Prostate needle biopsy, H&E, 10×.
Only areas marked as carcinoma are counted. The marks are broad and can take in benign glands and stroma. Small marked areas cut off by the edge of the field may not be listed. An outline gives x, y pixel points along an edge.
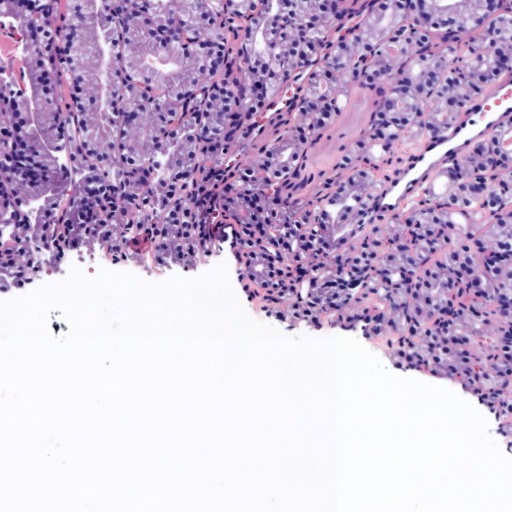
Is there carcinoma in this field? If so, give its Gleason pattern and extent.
Yes: adenocarcinoma of the prostate, Gleason pattern 4.
Pattern 4 in nearly all of the tissue.
Cribriform pattern: absent.
Pattern 4:
0,0 3,266 188,224 511,413 511,0